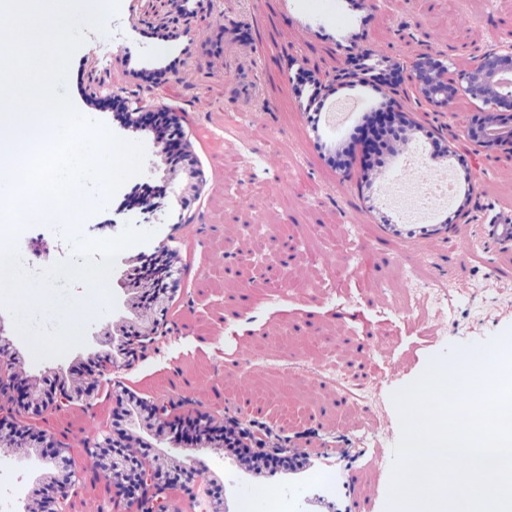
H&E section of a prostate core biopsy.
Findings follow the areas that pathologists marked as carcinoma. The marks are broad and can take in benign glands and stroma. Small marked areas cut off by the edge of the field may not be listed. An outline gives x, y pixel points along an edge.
Prostatic adenocarcinoma, Gleason pattern 3 in under 5% of the tissue.
Pattern 3:
(408, 54) (408, 67) (415, 70) (427, 104) (447, 106) (456, 93) (479, 107) (470, 128) (472, 146) (482, 151) (500, 151) (504, 145) (511, 145) (511, 48) (492, 42) (474, 59) (465, 61) (460, 72) (453, 71) (430, 48)